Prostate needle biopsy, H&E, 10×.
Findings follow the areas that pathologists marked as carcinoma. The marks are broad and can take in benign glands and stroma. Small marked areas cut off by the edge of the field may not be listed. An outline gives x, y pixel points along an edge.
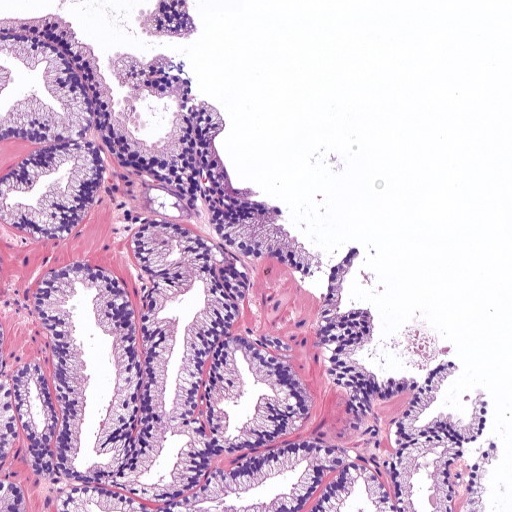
Adenocarcinoma, Gleason pattern 3 in nearly all of the tissue.
Pattern 3:
(0, 15) (0, 96) (39, 74) (0, 108) (0, 511) (487, 511) (486, 394) (440, 409) (460, 366) (416, 326) (389, 341) (409, 373) (362, 362) (362, 251) (325, 261) (234, 183) (187, 63)
(135, 12) (138, 30) (149, 39) (187, 41) (199, 30) (191, 12) (191, 0) (152, 0) (151, 6) (141, 6)